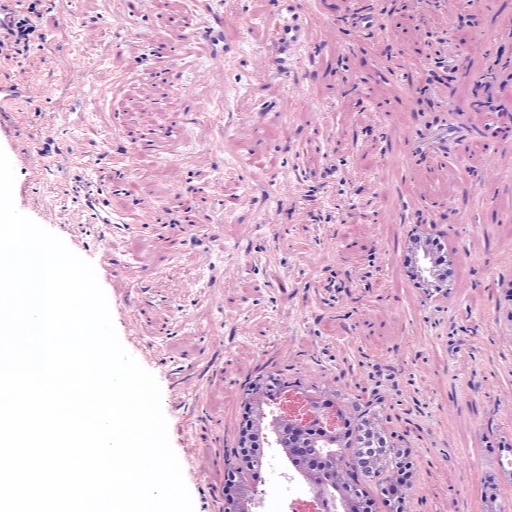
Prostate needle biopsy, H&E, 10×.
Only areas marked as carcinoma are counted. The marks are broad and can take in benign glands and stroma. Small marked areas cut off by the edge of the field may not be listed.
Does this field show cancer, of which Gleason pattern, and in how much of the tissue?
Yes: adenocarcinoma of the prostate, Gleason pattern 5.
Pattern 5 in under 5% of the tissue.